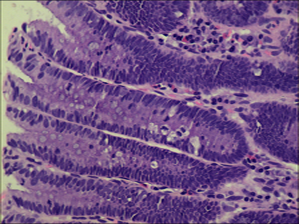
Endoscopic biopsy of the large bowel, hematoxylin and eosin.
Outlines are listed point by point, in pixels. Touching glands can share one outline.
Epithelium:
(7, 108) (11, 119) (23, 128) (20, 134) (7, 135) (10, 145) (81, 174) (111, 177) (121, 173) (171, 187) (216, 190) (225, 182) (242, 178) (247, 170) (246, 167) (210, 166) (154, 146) (135, 146) (128, 150) (126, 140) (106, 135) (99, 137) (89, 129) (68, 122) (51, 126) (41, 115)
(7, 171) (8, 174) (14, 171) (25, 188) (24, 191) (12, 190) (11, 195) (27, 210) (75, 215) (102, 212) (151, 223) (215, 223) (219, 213) (216, 202) (199, 202) (194, 196) (151, 194) (140, 187) (125, 190) (118, 184) (104, 185) (89, 179) (30, 171) (20, 163) (14, 163)
(11, 50) (9, 59) (31, 78) (27, 83) (8, 77) (14, 99) (83, 124) (140, 139) (151, 137) (216, 161) (236, 161) (246, 151) (241, 127) (217, 116) (213, 109) (202, 110) (154, 94) (113, 87) (41, 63) (34, 55) (24, 55) (15, 48)
(21, 26) (21, 31) (55, 61) (128, 83) (165, 80) (195, 90) (203, 86) (227, 87) (246, 93) (265, 92) (273, 87) (298, 92) (298, 64) (286, 61) (275, 68) (268, 62) (255, 65) (246, 57) (228, 56) (222, 61) (209, 57) (187, 60) (177, 53) (164, 56) (141, 36) (129, 37) (77, 0) (38, 0) (75, 37) (73, 43) (44, 21)
(109, 11) (128, 20) (132, 26) (150, 30) (173, 28) (180, 23) (188, 8) (188, 0) (108, 0)
(200, 0) (207, 14) (228, 25) (250, 24) (265, 9) (265, 0)
(228, 222) (228, 223) (298, 223) (298, 217) (293, 214) (286, 213) (272, 218) (269, 217) (264, 212) (245, 211) (235, 216)
(240, 114) (257, 144) (287, 162) (298, 164) (297, 110) (274, 101) (252, 103) (248, 115)
(294, 23) (287, 30) (281, 32) (281, 43) (287, 54) (291, 54) (295, 59) (298, 59) (298, 23)
Diagnosis: low-grade dysplasia (intraepithelial neoplasia).